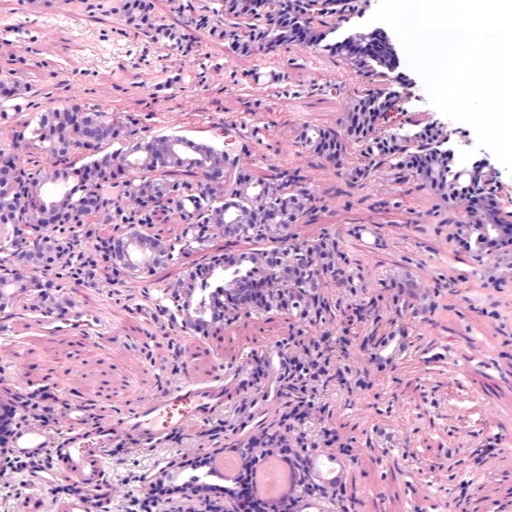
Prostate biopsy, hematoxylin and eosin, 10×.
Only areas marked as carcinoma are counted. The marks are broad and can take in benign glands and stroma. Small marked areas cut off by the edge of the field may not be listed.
Prostatic adenocarcinoma, Gleason pattern 4 in about 20% of the tissue.
Cribriform pattern: absent.